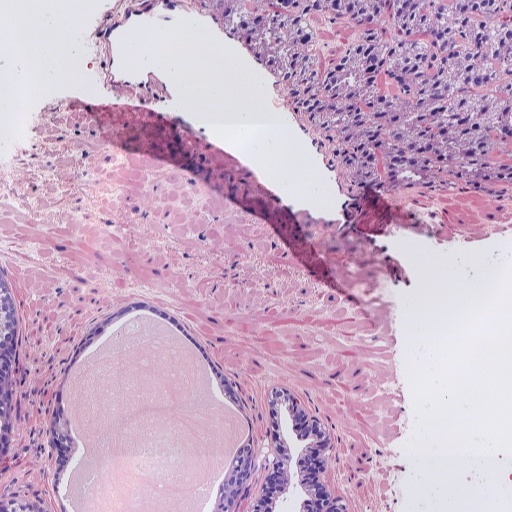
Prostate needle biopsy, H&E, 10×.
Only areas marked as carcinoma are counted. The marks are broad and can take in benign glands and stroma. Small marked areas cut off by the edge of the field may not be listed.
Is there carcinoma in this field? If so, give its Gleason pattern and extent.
Yes: adenocarcinoma, Gleason pattern 5.
Pattern 5 in about 20% of the tissue.